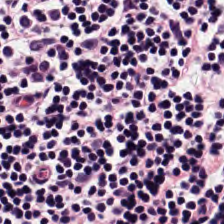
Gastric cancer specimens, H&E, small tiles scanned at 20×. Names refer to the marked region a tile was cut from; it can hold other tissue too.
Tissue type: lymphocyte aggregate.
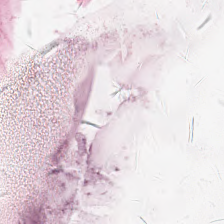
Tissue type: mucus.